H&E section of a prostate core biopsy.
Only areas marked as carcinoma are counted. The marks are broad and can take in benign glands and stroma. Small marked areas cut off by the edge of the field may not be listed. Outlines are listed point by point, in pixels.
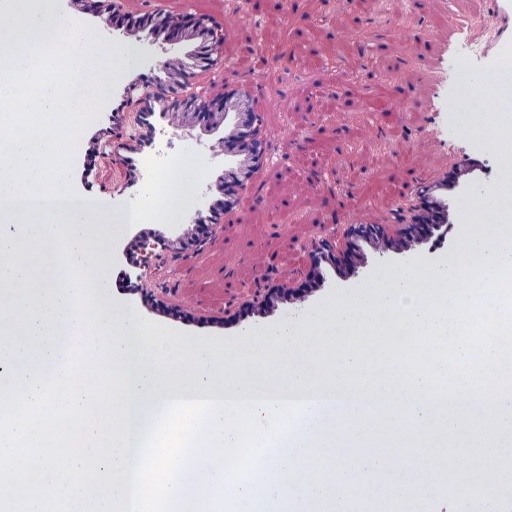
No carcinoma. Benign prostate.